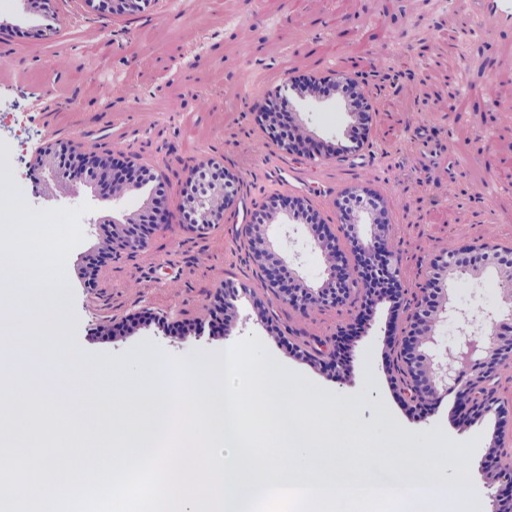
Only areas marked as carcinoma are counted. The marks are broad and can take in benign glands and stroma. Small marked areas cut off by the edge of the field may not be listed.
Prostate biopsy, hematoxylin and eosin, 10×.
No carcinoma. Benign prostate.